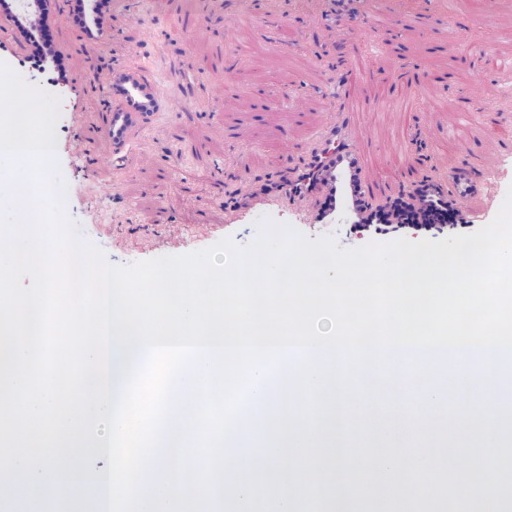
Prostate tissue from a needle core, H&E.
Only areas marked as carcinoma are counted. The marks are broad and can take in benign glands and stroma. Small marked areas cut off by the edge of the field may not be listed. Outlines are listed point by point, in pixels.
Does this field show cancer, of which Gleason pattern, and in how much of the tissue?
No carcinoma. Benign prostate.